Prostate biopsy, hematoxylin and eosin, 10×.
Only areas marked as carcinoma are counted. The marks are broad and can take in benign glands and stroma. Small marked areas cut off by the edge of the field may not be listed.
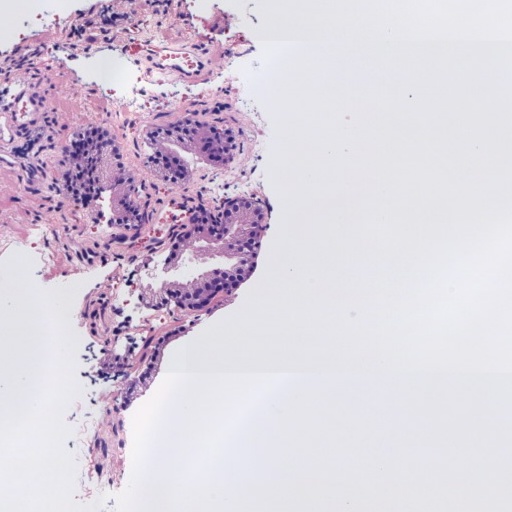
Benign prostatic tissue; no carcinoma.